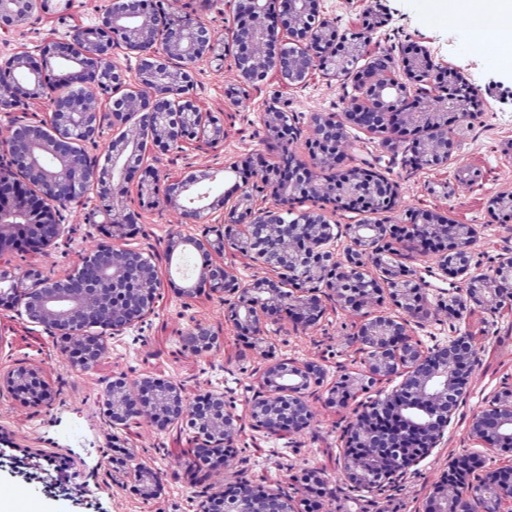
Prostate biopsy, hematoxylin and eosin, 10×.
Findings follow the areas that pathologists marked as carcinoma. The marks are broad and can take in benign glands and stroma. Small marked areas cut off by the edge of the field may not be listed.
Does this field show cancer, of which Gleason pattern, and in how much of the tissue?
Yes: adenocarcinoma of the prostate, Gleason patterns 3 and 4.
Pattern 3 in about 20% and pattern 4 in about 10% of the tissue.